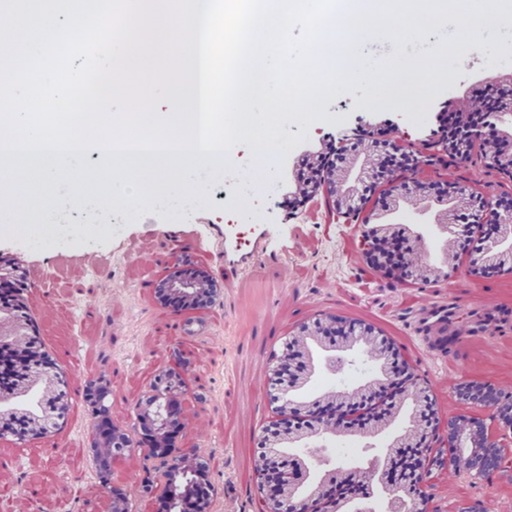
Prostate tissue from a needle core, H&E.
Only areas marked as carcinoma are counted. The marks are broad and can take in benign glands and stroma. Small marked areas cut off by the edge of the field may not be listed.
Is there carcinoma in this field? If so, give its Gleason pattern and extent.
Yes: prostatic adenocarcinoma, Gleason pattern 3.
Pattern 3 in about 10% of the tissue.